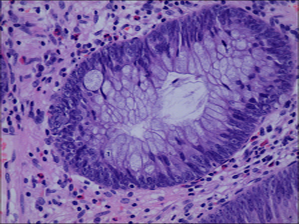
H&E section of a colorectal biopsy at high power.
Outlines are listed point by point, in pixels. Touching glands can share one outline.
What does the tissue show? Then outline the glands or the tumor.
High-grade intraepithelial neoplasia.
Glands:
(0, 55) (0, 100) (7, 91) (6, 64)
(287, 43) (271, 24) (220, 5) (132, 43) (110, 42) (51, 96) (54, 143) (81, 175) (113, 188) (205, 175) (290, 89)
(298, 161) (224, 203) (199, 223) (298, 223)